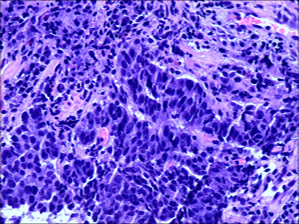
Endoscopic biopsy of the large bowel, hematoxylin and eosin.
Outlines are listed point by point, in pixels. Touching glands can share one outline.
Tumor epithelium:
298,95 275,110 234,94 233,107 215,115 198,82 149,63 147,47 122,52 119,82 153,118 138,121 117,101 71,129 89,153 78,160 61,152 39,108 24,112 13,143 0,149 0,207 56,214 78,203 97,223 217,223 254,168 245,148 267,154 298,137
This is colorectal adenocarcinoma.